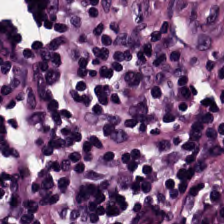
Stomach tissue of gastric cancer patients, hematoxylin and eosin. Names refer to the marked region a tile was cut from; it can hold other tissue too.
Tissue class: lymphocyte aggregate.
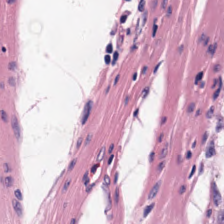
Tissue class: smooth muscle.
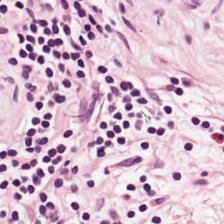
Tissue class: lymphocyte aggregate.
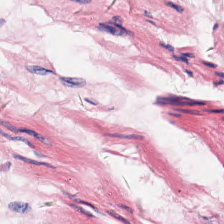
Tissue class: smooth muscle.